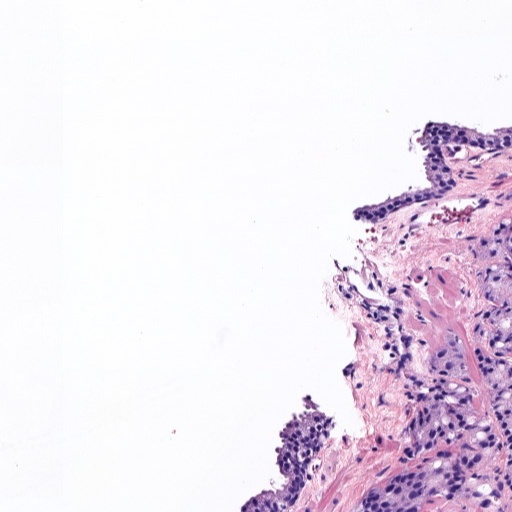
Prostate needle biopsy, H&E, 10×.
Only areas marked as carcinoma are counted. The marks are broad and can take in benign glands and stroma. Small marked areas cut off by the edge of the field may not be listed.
Prostatic adenocarcinoma, Gleason pattern 4 in about 40% of the tissue.
No cribriform glands.